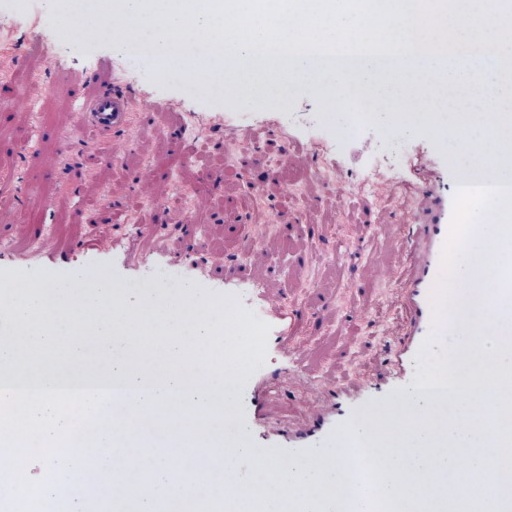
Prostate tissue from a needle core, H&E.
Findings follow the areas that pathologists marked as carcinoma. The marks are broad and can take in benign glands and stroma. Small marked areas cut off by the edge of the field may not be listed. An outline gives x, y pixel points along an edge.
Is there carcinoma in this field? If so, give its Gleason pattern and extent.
Benign prostatic tissue; no carcinoma.